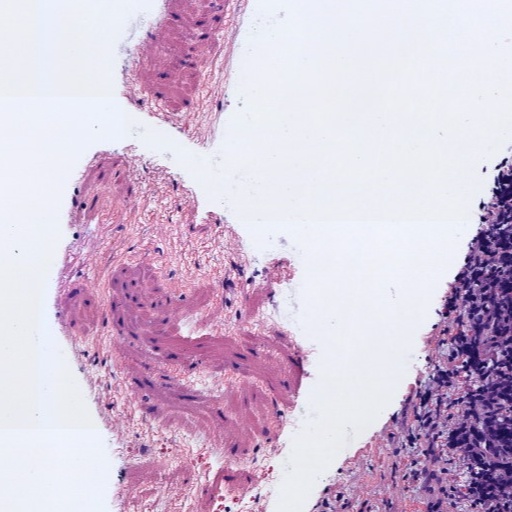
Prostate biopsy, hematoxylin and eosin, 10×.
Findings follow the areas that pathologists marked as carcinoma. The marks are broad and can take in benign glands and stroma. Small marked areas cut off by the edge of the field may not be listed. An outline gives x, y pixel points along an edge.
Adenocarcinoma, Gleason pattern 5 in about 15% of the tissue.
Pattern 5:
(511, 215) (461, 400) (402, 511) (511, 511)